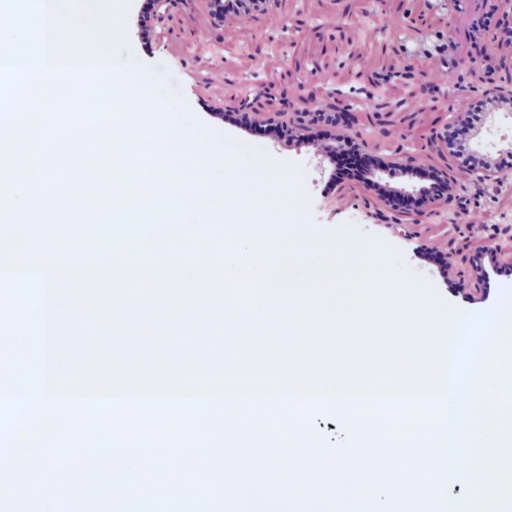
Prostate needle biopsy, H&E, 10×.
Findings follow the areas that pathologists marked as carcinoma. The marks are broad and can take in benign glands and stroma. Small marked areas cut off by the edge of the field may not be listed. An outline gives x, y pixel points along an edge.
Adenocarcinoma of the prostate, Gleason pattern 4 in about 10% of the tissue.
Pattern 4:
(307, 0) (317, 11) (338, 19) (376, 15) (382, 36) (429, 71) (452, 75) (464, 57) (454, 23) (458, 9) (469, 0)